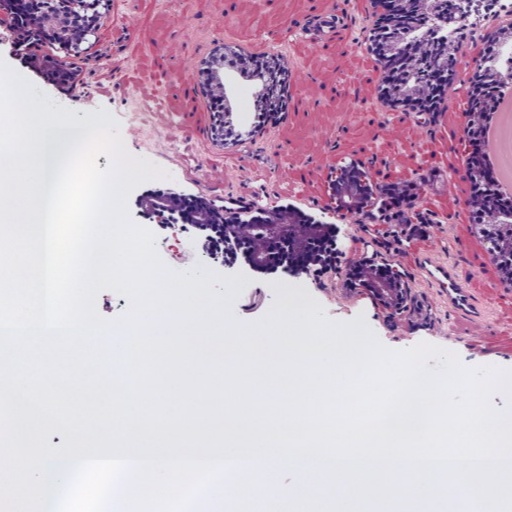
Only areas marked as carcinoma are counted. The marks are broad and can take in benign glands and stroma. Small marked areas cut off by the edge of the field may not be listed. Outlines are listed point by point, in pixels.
Prostate needle biopsy, H&E, 10×.
Diagnosis: prostatic adenocarcinoma
Gleason pattern 3: about 15% of the tissue
Pattern 3:
0,0 0,34 15,54 78,61 107,43 124,45 109,33 110,0
245,0 239,0 234,46 218,46 192,68 182,68 173,61 156,57 156,61 183,84 197,102 207,146 220,158 249,153 264,142 279,148 281,142 273,135 272,129 285,116 293,99 294,68 287,55 252,46 247,41
299,160 298,164 314,176 325,190 328,201 343,215 351,219 366,219 374,210 377,194 355,160 339,159 330,168 314,167 302,159